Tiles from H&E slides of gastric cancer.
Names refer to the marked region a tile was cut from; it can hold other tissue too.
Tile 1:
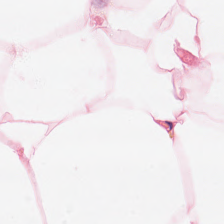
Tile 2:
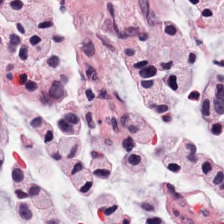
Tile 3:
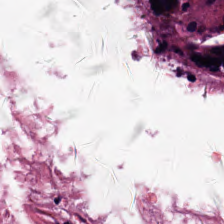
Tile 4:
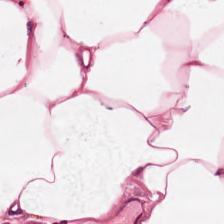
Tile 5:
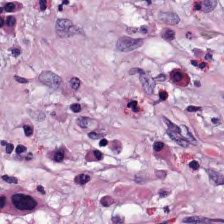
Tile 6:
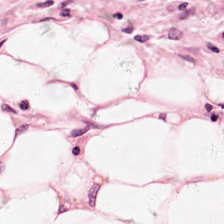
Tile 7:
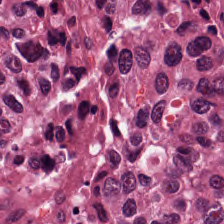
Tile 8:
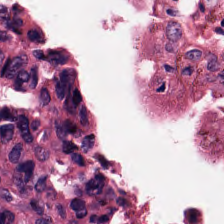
Tile 1: adipose tissue.
Tile 2: tumor epithelium.
Tile 3: mucus.
Tile 4: adipose tissue.
Tile 5: stroma.
Tile 6: adipose tissue.
Tile 7: tumor epithelium.
Tile 8: tumor epithelium.